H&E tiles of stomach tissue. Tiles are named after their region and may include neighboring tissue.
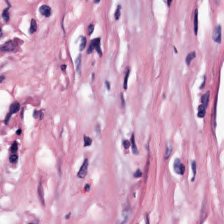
Region of stroma.
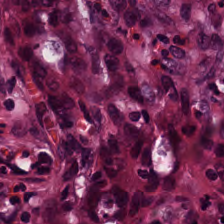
Region of tumor epithelium.
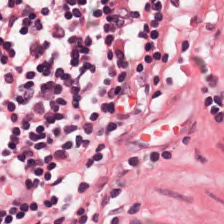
Region of lymphocyte aggregate.
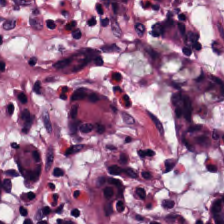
Region of tumor epithelium.